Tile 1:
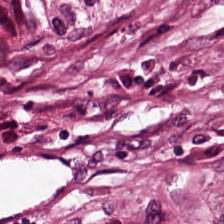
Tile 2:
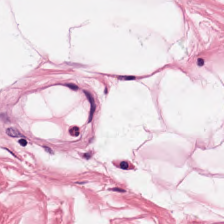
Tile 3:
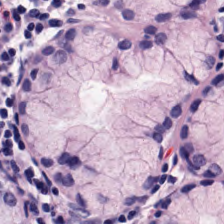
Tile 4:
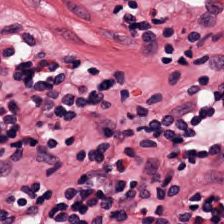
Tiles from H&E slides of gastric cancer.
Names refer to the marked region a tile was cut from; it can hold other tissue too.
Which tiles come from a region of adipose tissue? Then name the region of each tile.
Tile 2.
Tile 1: stroma.
Tile 2: adipose tissue.
Tile 3: normal mucosa.
Tile 4: lymphocyte aggregate.